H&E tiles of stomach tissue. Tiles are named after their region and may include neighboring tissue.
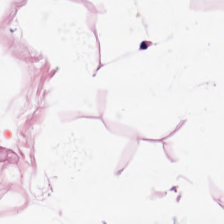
Tissue type: adipose tissue.
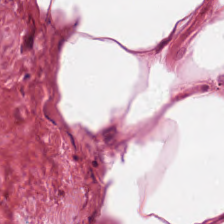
Tissue type: adipose tissue.
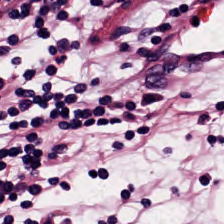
Tissue type: lymphocyte aggregate.
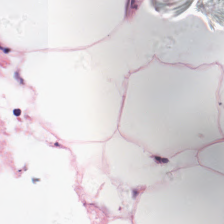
Tissue type: adipose tissue.
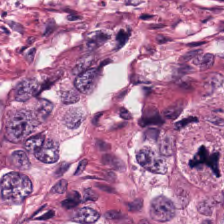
Tissue type: tumor epithelium.
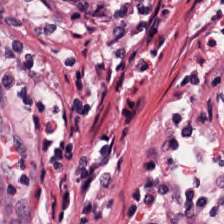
Tissue type: stroma.